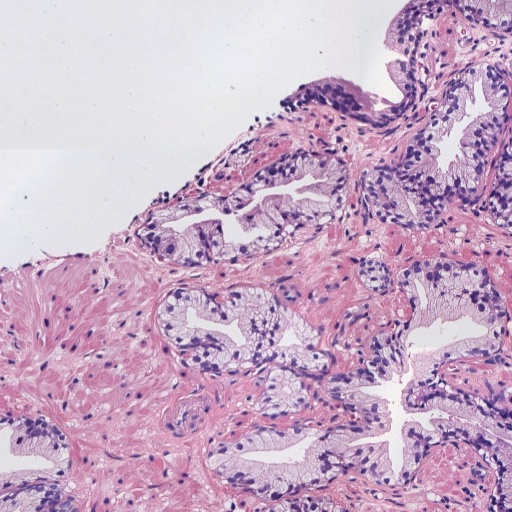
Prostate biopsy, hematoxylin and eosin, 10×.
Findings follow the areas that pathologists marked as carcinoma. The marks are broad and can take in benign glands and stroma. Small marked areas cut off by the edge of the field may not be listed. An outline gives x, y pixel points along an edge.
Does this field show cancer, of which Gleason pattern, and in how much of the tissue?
No carcinoma. Benign prostate.